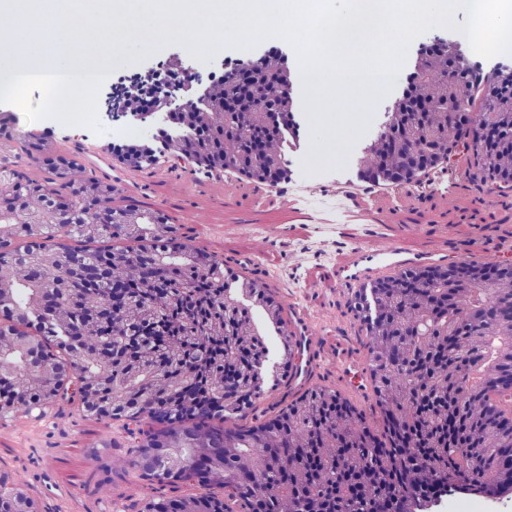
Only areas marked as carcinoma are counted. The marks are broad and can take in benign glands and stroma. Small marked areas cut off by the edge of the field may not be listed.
Prostate biopsy, hematoxylin and eosin, 10×.
Adenocarcinoma, Gleason pattern 4 in about 65% of the tissue.
Cribriform glands are present.